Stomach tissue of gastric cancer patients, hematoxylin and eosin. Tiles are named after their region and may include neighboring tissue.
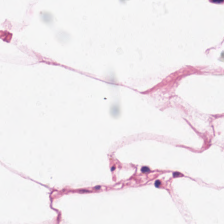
Adipose tissue.